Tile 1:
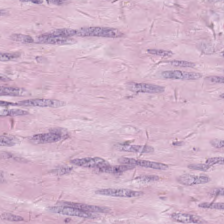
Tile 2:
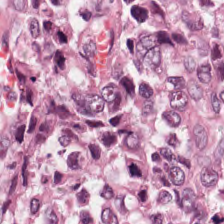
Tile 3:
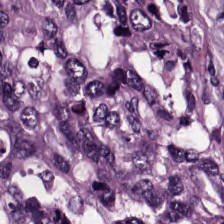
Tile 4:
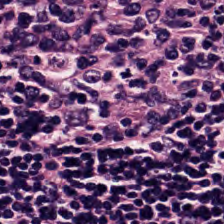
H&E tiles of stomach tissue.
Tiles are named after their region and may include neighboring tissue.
Tile 1: muscle.
Tile 2: tumor epithelium.
Tile 3: tumor epithelium.
Tile 4: lymphocyte aggregate.